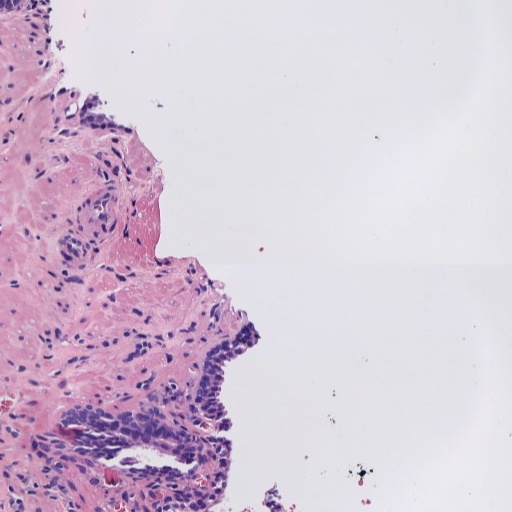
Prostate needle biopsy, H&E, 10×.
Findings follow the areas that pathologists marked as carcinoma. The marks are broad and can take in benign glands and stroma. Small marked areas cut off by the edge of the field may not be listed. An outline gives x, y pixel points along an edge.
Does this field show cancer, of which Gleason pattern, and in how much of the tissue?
Benign prostatic tissue; no carcinoma.